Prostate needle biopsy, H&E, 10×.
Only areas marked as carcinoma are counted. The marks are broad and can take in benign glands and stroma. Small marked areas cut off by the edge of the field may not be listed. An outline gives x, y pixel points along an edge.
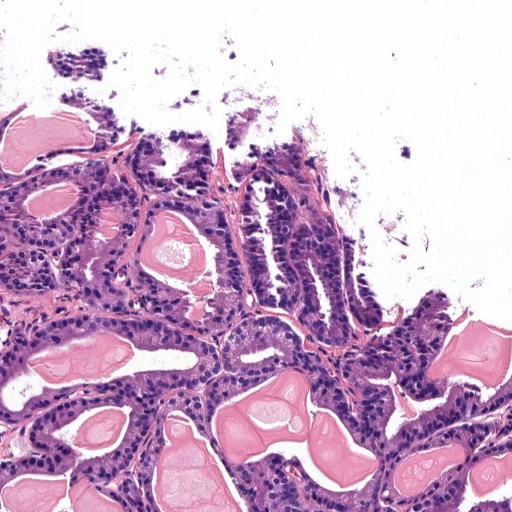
Adenocarcinoma of the prostate, Gleason pattern 4 in about 50% of the tissue.
No cribriform glands.
Pattern 4:
(511, 381) (482, 399) (423, 384) (446, 340) (437, 293) (329, 370) (278, 311) (226, 332) (222, 368) (217, 348) (146, 320) (16, 323) (0, 423) (42, 414) (25, 434) (36, 451) (0, 461) (0, 511) (511, 511)